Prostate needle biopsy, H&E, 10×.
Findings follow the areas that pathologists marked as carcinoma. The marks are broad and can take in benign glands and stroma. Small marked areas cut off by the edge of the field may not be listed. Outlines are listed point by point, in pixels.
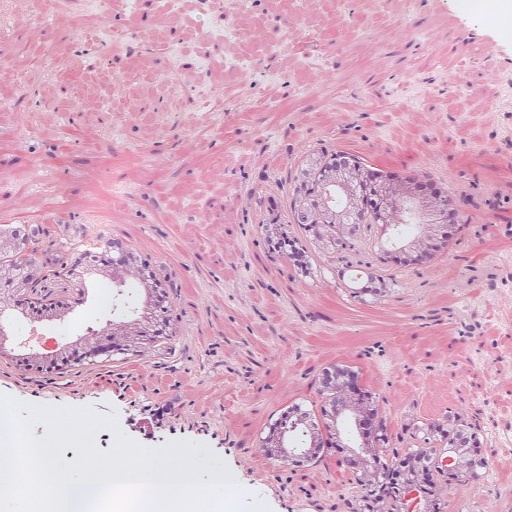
Adenocarcinoma of the prostate, Gleason pattern 4 in about 25% and pattern 3 in under 5% of the tissue.
No cribriform glands.
Pattern 4:
173,268 142,255 102,214 68,222 54,216 54,230 36,221 0,223 0,366 32,376 132,356 175,356 181,284
308,151 288,179 288,210 275,191 264,194 264,248 287,259 302,284 330,288 354,308 400,298 405,288 395,273 445,255 460,226 461,206 423,171 328,146
311,379 308,396 324,426 328,451 337,454 352,473 354,484 345,492 348,511 443,511 438,478 456,487 473,484 489,473 483,434 478,426 459,421 453,408 436,419 422,417 411,406 403,408 387,460 385,405 378,391 362,385 362,366 327,365
Pattern 3:
306,400 294,401 276,414 264,428 261,447 274,463 306,467 324,450 323,434 313,409